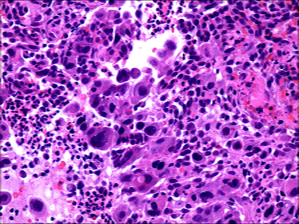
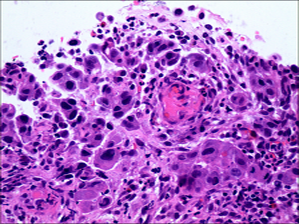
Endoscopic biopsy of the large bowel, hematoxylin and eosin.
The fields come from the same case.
Impression: adenocarcinoma.